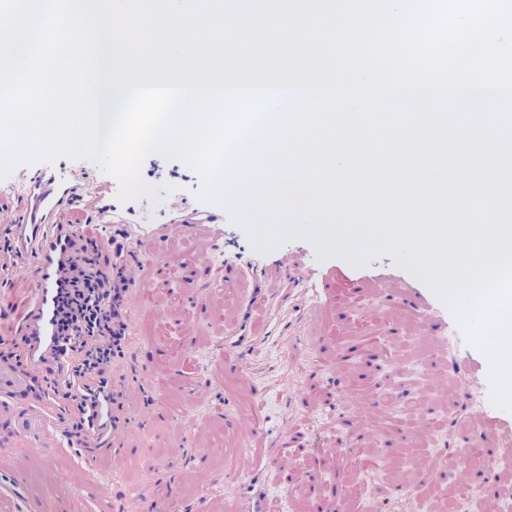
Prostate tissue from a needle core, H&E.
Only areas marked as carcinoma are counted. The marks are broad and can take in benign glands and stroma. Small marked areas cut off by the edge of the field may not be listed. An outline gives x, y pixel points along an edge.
No carcinoma. Benign prostate.